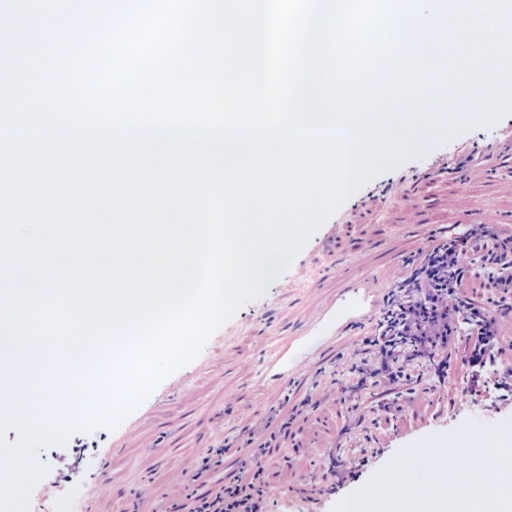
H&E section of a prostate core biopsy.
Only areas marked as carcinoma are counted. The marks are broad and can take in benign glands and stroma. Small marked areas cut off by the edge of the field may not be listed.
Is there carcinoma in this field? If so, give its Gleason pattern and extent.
Yes: adenocarcinoma of the prostate, Gleason pattern 5.
Pattern 5 in about 10% of the tissue.